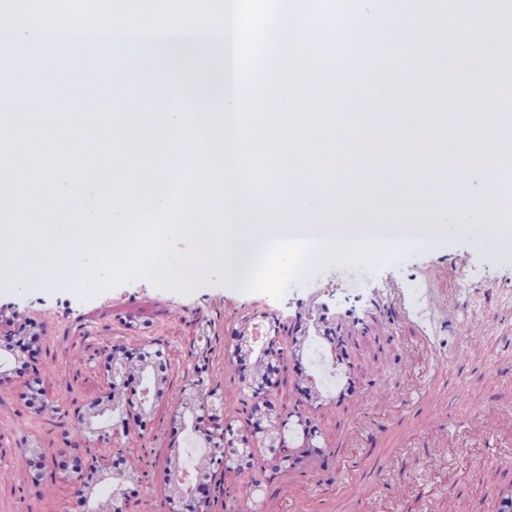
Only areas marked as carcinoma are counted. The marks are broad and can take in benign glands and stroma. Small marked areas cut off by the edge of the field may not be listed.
Prostate needle biopsy, H&E, 10×.
Prostatic adenocarcinoma, Gleason pattern 4 in about 50% of the tissue.
Cribriform pattern: absent.